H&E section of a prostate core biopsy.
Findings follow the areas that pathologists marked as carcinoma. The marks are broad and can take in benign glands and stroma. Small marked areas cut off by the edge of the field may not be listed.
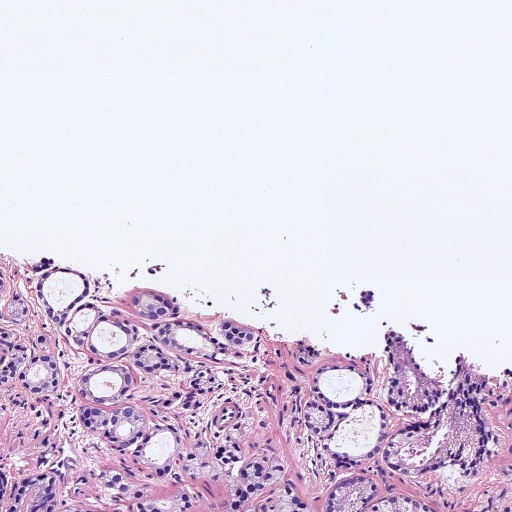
Diagnosis: adenocarcinoma
Gleason pattern 3: about 25% of the tissue